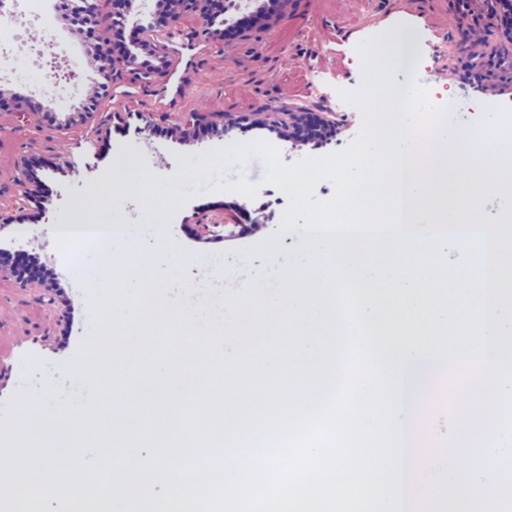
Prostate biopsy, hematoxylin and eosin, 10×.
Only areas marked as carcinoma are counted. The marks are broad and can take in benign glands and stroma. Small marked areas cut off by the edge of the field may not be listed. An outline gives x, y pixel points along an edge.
Benign prostatic tissue; no carcinoma.